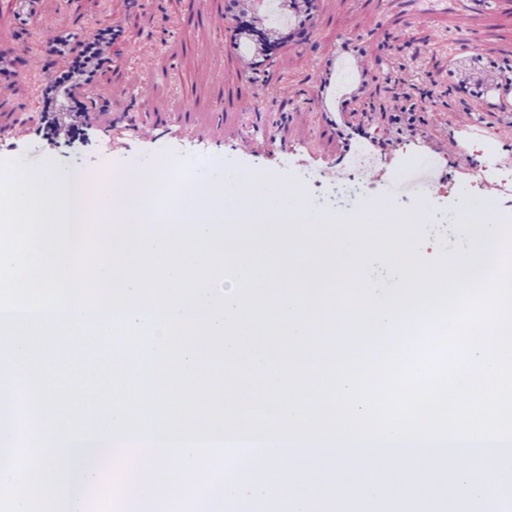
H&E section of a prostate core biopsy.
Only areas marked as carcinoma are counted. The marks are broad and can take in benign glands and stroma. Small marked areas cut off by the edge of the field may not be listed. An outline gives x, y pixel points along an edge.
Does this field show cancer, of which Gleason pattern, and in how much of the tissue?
Yes: adenocarcinoma of the prostate, Gleason pattern 4.
Pattern 4 in about 45% of the tissue.
Cribriform pattern: absent.
Pattern 4:
(218, 0) (210, 37) (278, 91) (286, 143) (511, 151) (511, 0)